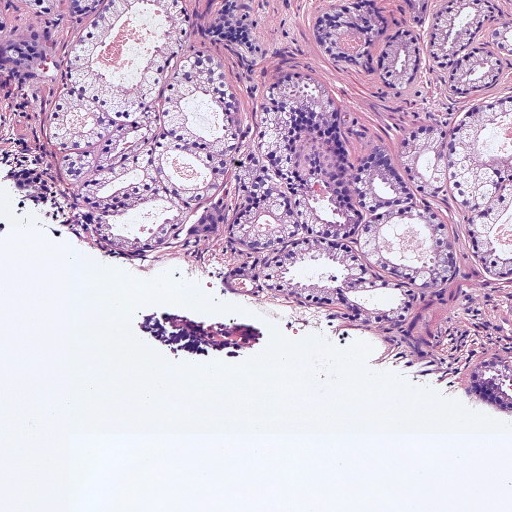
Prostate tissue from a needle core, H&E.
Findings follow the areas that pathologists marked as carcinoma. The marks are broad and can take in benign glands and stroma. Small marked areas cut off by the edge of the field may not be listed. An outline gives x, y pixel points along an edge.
Adenocarcinoma of the prostate, Gleason pattern 3 in about 60% of the tissue.
Pattern 3:
108,0 58,64 40,138 53,177 100,244 124,257 157,255 227,183 249,118 228,72 198,47 188,0
322,8 311,29 341,78 360,226 348,243 271,240 260,278 347,317 511,333 511,14 458,0 430,29 385,35 394,18 369,0